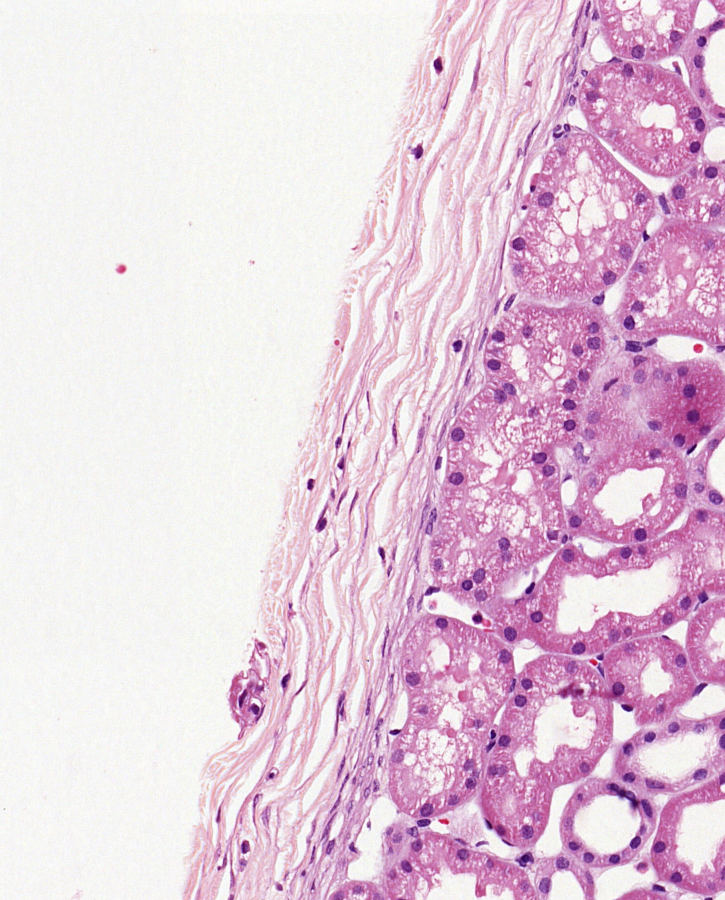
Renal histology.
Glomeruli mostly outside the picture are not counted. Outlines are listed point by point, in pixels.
No glomeruli in this field.